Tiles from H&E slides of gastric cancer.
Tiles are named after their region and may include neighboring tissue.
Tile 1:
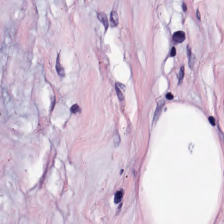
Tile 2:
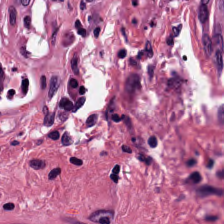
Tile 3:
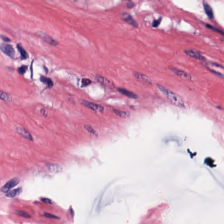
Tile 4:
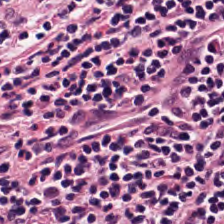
Tile 1: stroma.
Tile 2: stroma.
Tile 3: muscle.
Tile 4: lymphocyte aggregate.